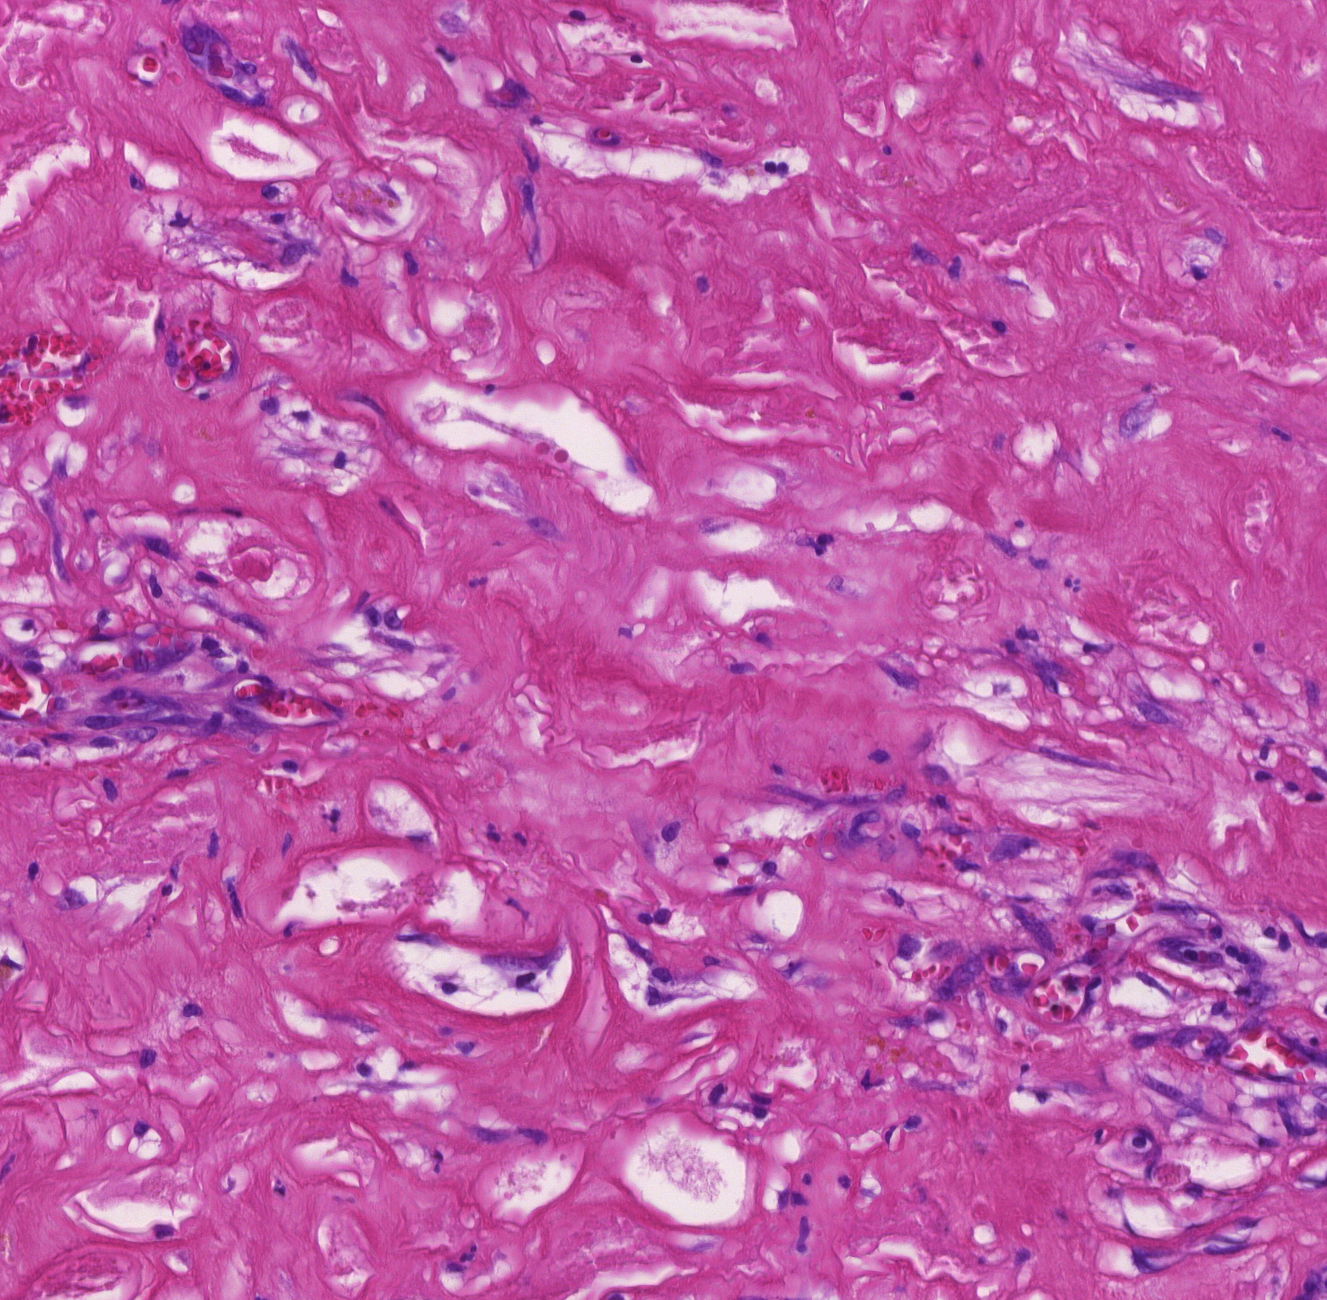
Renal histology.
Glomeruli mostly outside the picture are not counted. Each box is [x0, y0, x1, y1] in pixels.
No glomeruli in this field.